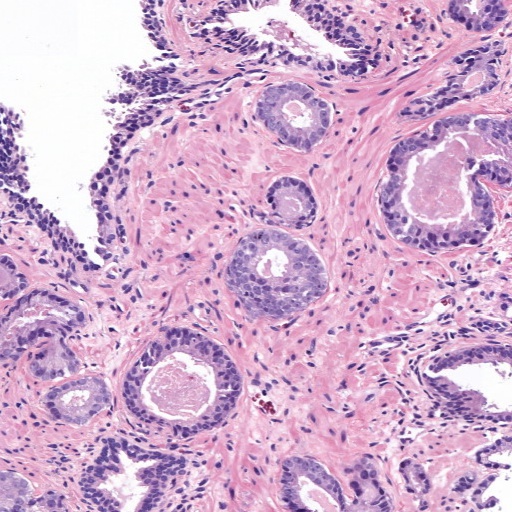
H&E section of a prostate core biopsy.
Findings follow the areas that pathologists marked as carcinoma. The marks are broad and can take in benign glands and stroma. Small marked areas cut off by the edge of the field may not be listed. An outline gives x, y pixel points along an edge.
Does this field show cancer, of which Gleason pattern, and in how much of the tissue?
Yes: prostatic adenocarcinoma, Gleason pattern 3.
Pattern 3 in about 25% of the tissue.
Pattern 3:
(505, 0) (431, 0) (447, 18) (443, 36) (383, 92) (355, 107) (336, 106) (311, 83) (288, 75) (257, 87) (252, 109) (281, 146) (283, 168) (260, 224) (226, 263) (225, 291) (235, 313) (233, 334) (223, 349) (191, 326) (156, 326) (145, 333) (113, 386) (93, 377) (72, 349) (69, 337) (91, 324) (85, 304) (83, 308) (37, 287) (0, 314) (0, 371) (13, 362) (24, 364) (45, 389) (48, 409) (60, 428) (87, 428) (125, 412) (150, 431) (192, 442) (226, 425) (243, 409) (249, 393) (246, 355) (256, 332) (265, 323) (321, 302) (331, 291) (317, 242) (319, 196) (312, 160) (327, 130) (362, 115) (388, 115) (404, 125) (377, 174) (373, 215) (385, 236) (400, 247) (426, 253) (463, 254) (489, 247) (498, 223) (492, 194) (482, 183) (511, 183) (511, 109) (476, 109) (471, 103) (499, 87) (497, 60) (510, 48) (501, 33)